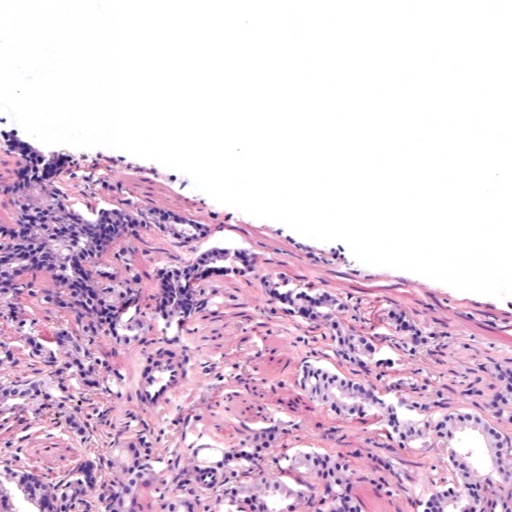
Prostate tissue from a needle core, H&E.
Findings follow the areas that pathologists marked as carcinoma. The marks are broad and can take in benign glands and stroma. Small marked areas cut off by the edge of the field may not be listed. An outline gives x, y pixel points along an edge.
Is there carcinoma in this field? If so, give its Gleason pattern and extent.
Yes: adenocarcinoma, Gleason pattern 4.
Pattern 4 in about 5% of the tissue.
No cribriform glands.
Pattern 4:
0,221 0,303 12,296 13,281 18,275 44,272 54,279 61,299 94,319 113,319 118,308 100,299 83,282 79,264 101,258 109,245 123,235 125,238 152,228 145,216 127,207 112,207 85,219 74,207 53,197 22,203 21,217 14,224